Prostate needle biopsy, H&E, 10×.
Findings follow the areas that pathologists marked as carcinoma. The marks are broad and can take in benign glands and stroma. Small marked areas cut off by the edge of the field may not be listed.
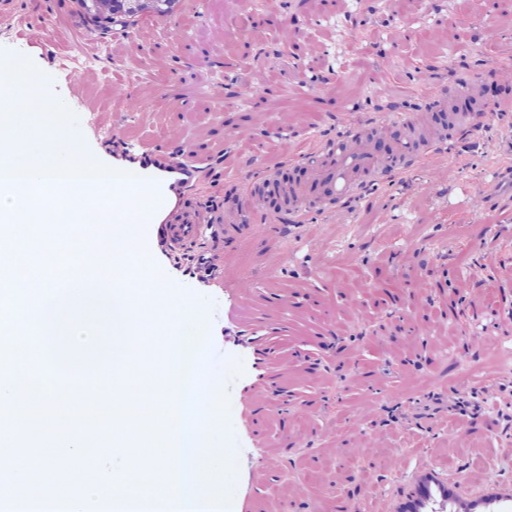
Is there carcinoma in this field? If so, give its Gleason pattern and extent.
Benign prostatic tissue; no carcinoma.